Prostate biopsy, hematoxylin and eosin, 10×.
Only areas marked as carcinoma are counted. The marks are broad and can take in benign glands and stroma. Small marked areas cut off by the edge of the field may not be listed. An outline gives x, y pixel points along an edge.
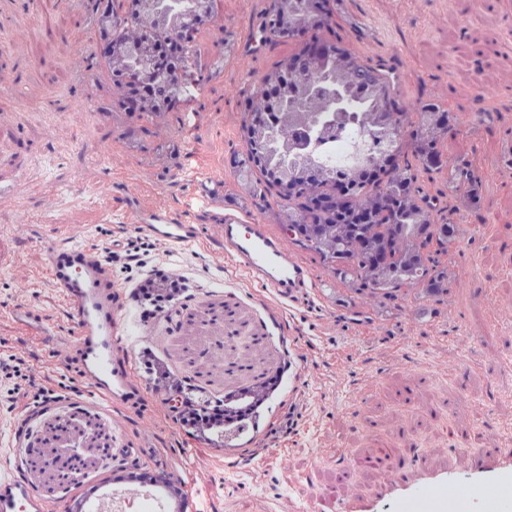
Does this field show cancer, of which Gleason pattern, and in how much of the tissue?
Yes: adenocarcinoma, Gleason pattern 4.
Pattern 4 in about 30% of the tissue.
Pattern 4:
197,511 190,490 175,471 178,464 155,472 114,469 73,488 60,502 49,501 54,511 136,511 138,502 153,502 154,511
74,0 92,22 99,64 119,108 93,103 91,110 121,149 152,151 153,181 228,201 252,220 255,199 285,237 338,267 316,283 326,303 352,312 355,299 404,327 431,327 443,289 425,255 441,236 455,246 461,236 417,200 411,162 418,155 428,174 445,174 446,190 477,218 477,152 468,146 451,161 446,143 456,129 442,104 413,110 401,79 328,39 329,0 262,3 264,51 298,49 252,75 233,101 241,148 228,142 224,158 243,193 236,199 195,165 205,83 231,72 238,58 229,28 205,66 192,45 218,23 219,0
174,269 160,268 138,281 122,298 123,303 138,314 145,334 152,334 161,316 190,287 189,279
146,337 134,358 134,373 141,387 181,425 187,445 240,448 255,439 252,416 278,384 277,378 268,376 226,396 210,394 173,375 152,351 151,337